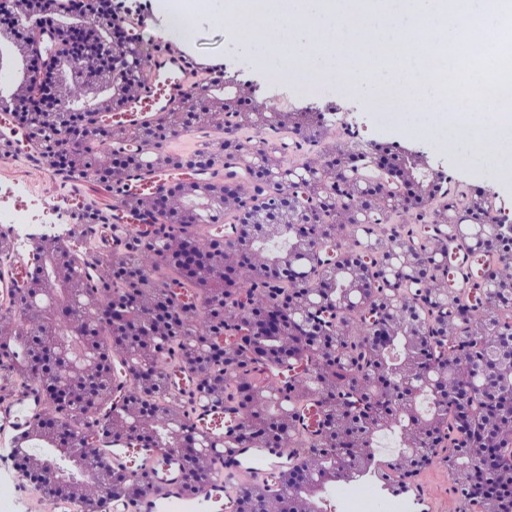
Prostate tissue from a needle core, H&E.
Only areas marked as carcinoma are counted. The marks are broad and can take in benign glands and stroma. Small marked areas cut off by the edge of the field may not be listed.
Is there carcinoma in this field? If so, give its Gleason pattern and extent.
Yes: adenocarcinoma, Gleason pattern 4.
Pattern 4 in nearly all of the tissue.
No cribriform glands.